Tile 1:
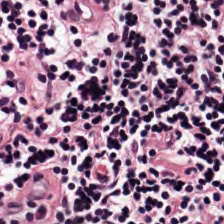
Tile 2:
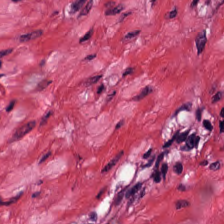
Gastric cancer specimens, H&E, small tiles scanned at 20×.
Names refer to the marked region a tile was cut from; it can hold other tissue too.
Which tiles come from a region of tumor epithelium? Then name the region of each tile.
None of them.
Tile 1: lymphocyte aggregate.
Tile 2: muscle.